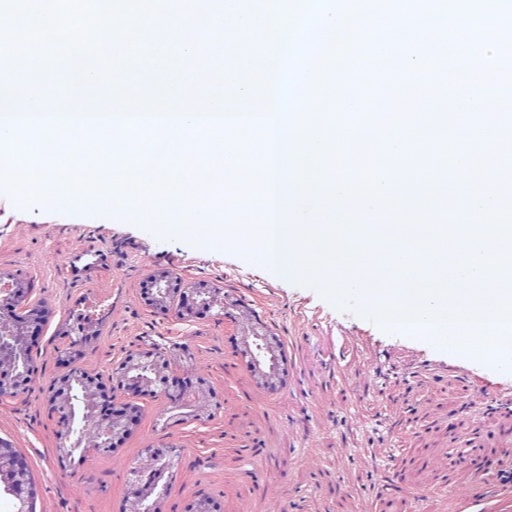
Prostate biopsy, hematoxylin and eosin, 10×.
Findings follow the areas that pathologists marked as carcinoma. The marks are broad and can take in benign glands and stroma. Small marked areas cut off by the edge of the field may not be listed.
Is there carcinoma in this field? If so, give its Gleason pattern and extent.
Yes: prostatic adenocarcinoma, Gleason pattern 3.
Pattern 3 in about 40% of the tissue.